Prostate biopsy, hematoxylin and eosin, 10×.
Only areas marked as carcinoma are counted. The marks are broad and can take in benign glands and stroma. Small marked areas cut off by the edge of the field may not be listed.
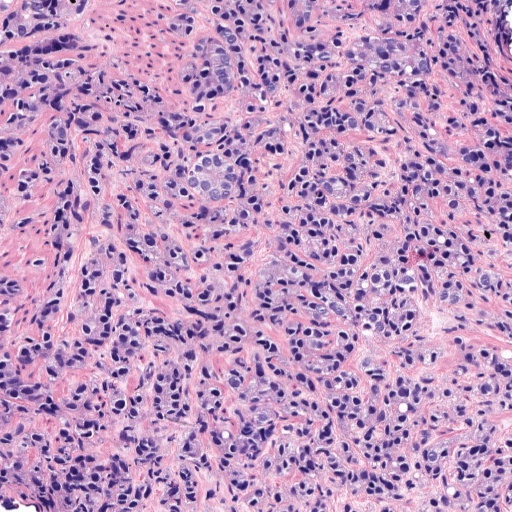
Adenocarcinoma of the prostate, Gleason pattern 5 in nearly all of the tissue.